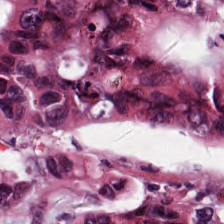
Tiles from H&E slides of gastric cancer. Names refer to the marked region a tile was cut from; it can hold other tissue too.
Tissue class: tumor epithelium.
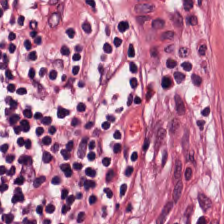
Tissue class: lymphocyte aggregate.
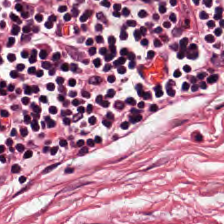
Tissue class: lymphocyte aggregate.
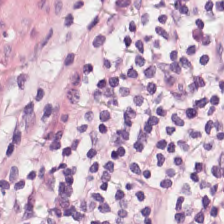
Tissue class: lymphocyte aggregate.
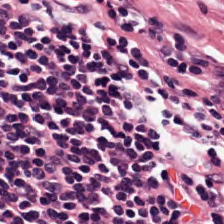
Tissue class: lymphocyte aggregate.
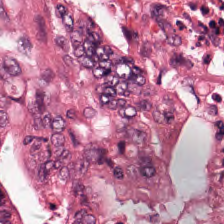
Tissue class: tumor epithelium.